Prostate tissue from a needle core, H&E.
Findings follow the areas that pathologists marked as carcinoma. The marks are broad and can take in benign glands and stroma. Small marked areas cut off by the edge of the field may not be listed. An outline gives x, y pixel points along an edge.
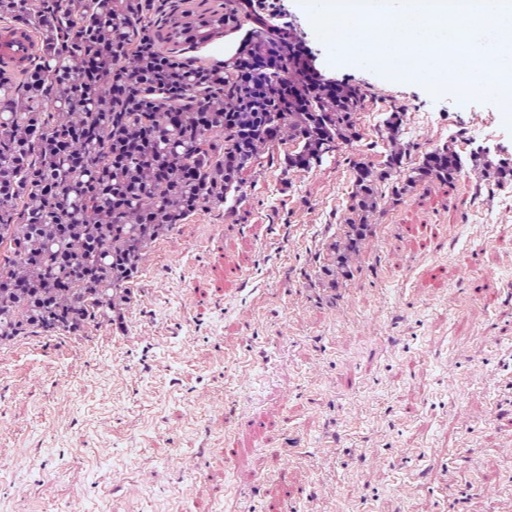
Diagnosis: prostatic adenocarcinoma
Gleason pattern 5: about 40% of the tissue
Pattern 5:
0,358 151,330 180,252 304,138 337,159 316,297 355,296 388,220 461,170 458,120 425,99 370,106 291,38 235,73 170,73 147,30 173,0 0,0 1,25 46,38 39,70 0,73